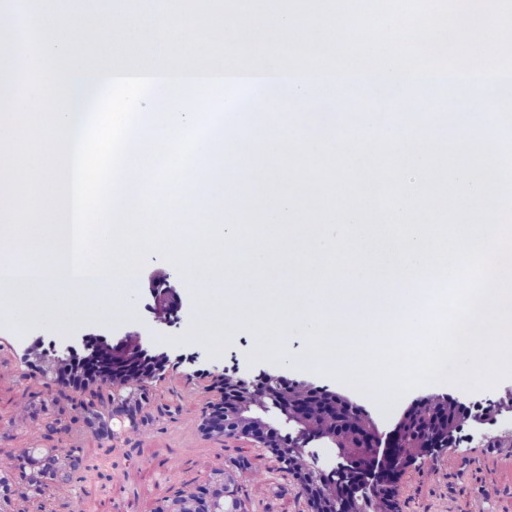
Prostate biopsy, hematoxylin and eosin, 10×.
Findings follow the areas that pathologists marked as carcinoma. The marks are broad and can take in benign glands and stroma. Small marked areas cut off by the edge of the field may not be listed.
Adenocarcinoma, Gleason pattern 4 in about 25% of the tissue.